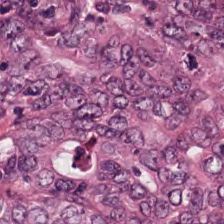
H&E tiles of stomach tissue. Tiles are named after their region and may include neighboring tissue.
Tissue type: tumor epithelium.
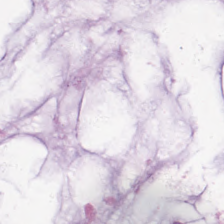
Tissue type: mucin.